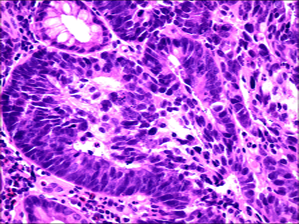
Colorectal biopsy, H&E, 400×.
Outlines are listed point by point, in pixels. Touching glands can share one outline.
Tumor:
37,5 39,45 0,93 36,166 150,194 138,223 298,223 298,0
24,199 28,223 91,223 82,214 56,202 35,196
Impression: adenocarcinoma.